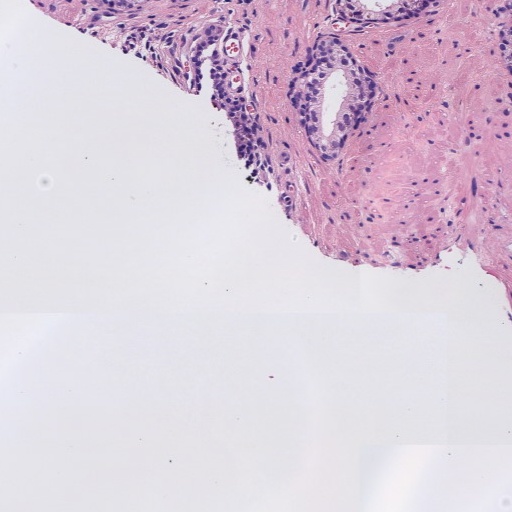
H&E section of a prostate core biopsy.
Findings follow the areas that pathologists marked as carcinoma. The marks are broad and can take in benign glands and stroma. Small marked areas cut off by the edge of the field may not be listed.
No carcinoma. Benign prostate.